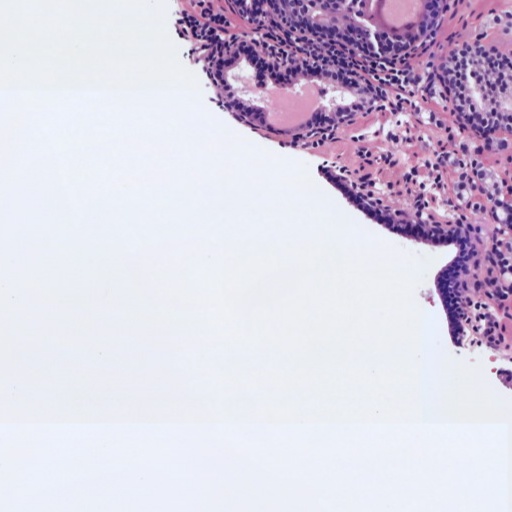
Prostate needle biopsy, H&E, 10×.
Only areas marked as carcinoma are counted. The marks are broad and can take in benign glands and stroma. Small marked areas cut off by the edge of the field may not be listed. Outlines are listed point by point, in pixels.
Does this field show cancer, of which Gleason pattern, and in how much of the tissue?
Yes: adenocarcinoma of the prostate, Gleason pattern 4.
Pattern 4 in about 10% of the tissue.
Cribriform pattern: absent.
Pattern 4:
458,144 439,163 435,184 449,226 484,253 482,297 511,321 511,156 483,144